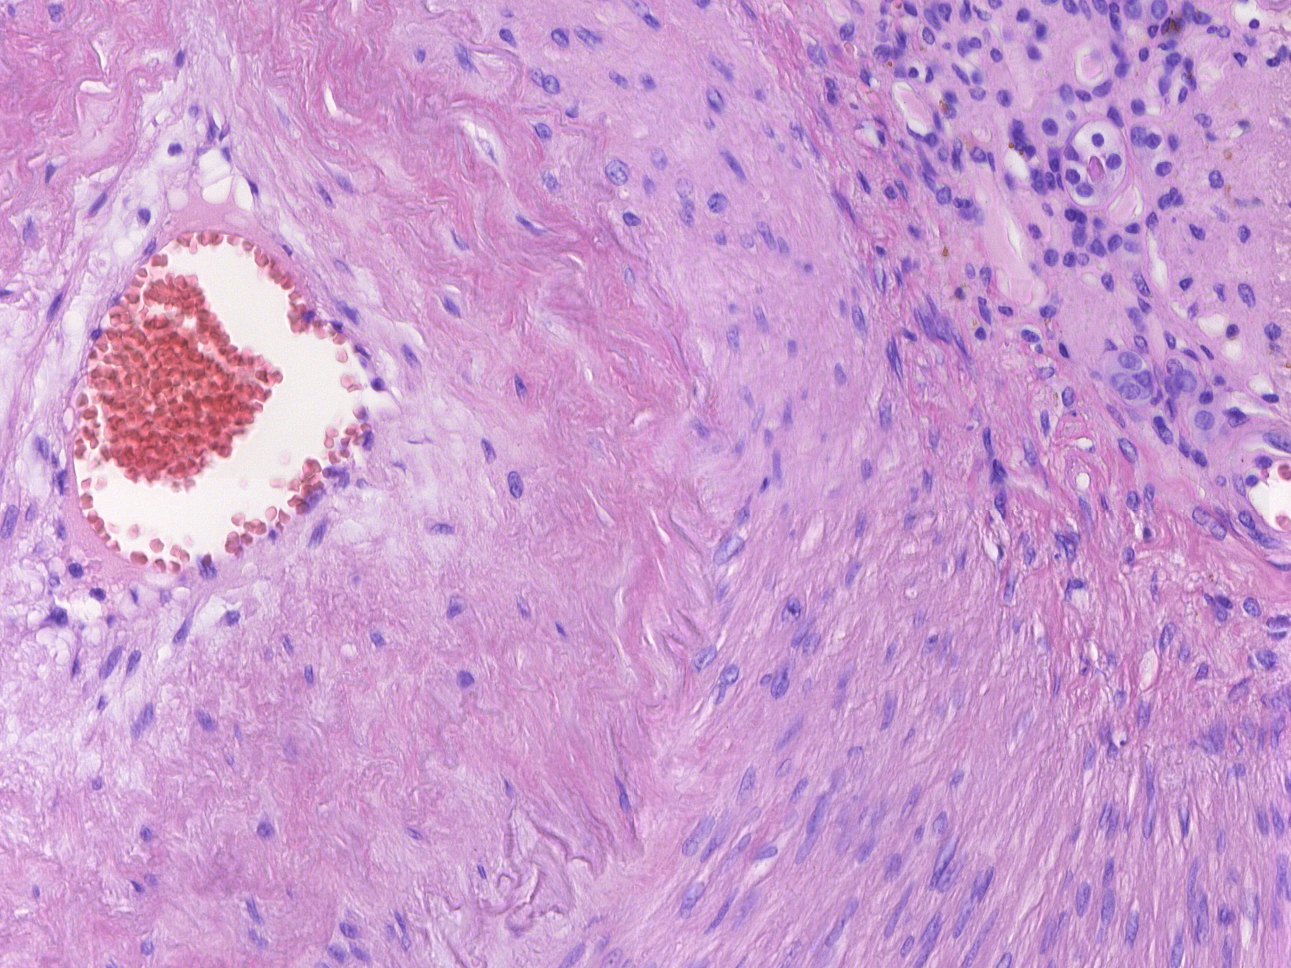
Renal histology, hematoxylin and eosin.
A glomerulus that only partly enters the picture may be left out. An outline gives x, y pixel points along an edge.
No glomeruli in this field.